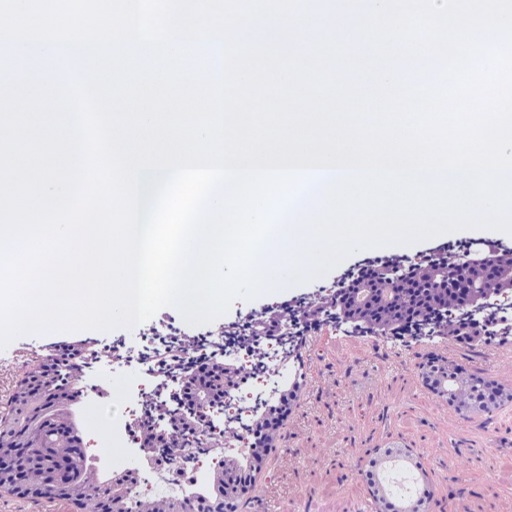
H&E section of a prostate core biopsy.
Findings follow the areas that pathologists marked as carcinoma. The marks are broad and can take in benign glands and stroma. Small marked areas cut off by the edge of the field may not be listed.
Diagnosis: prostatic adenocarcinoma
Gleason pattern 4: about 70% of the tissue